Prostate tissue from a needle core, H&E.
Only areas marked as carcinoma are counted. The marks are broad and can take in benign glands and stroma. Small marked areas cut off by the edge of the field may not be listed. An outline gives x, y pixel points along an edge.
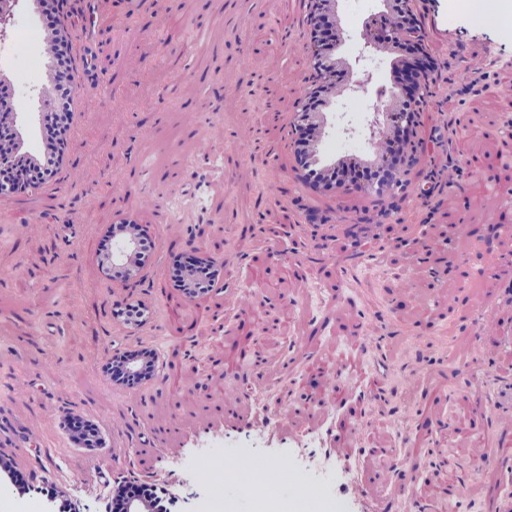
Benign prostatic tissue; no carcinoma.